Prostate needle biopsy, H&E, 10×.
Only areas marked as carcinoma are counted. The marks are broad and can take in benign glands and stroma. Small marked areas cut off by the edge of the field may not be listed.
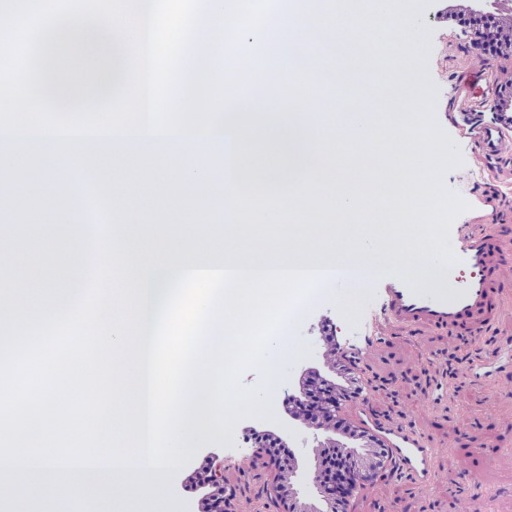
No carcinoma. Benign prostate.